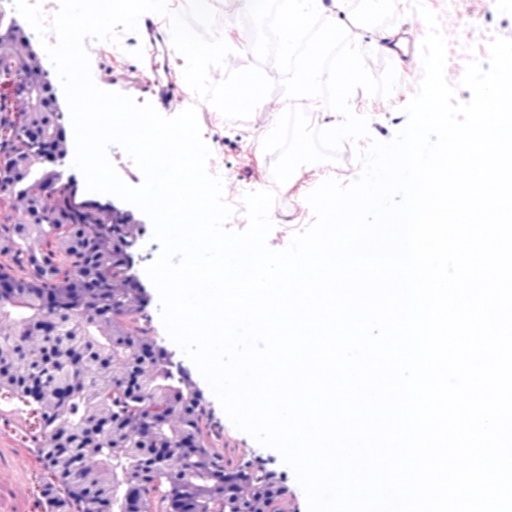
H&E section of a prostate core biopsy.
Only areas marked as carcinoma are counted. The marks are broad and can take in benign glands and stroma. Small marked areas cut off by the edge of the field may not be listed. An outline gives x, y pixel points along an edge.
Diagnosis: prostatic adenocarcinoma
Gleason pattern 4: about 45% of the tissue
No cribriform glands.
Pattern 4:
0,263 0,390 44,429 44,511 178,511 186,494 220,507 234,501 245,479 204,436 196,395 168,354 101,333 43,283